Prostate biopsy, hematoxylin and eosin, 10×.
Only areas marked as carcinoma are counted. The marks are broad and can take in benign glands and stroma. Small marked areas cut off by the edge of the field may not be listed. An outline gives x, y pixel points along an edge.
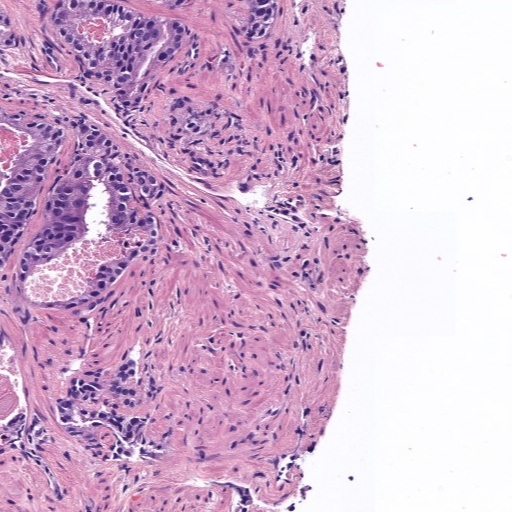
Diagnosis: prostatic adenocarcinoma
Gleason pattern 4: about 10% of the tissue
Pattern 4:
(43, 32) (101, 99) (140, 118) (190, 42) (202, 0) (51, 0)
(228, 0) (236, 12) (236, 41) (240, 48) (260, 48) (273, 38) (282, 20) (282, 0)